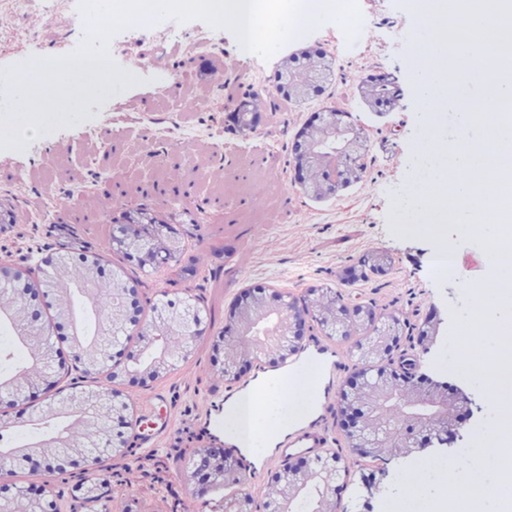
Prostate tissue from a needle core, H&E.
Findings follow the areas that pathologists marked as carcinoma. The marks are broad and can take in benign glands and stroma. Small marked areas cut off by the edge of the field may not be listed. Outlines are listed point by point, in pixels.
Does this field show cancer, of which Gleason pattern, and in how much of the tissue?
Yes: prostatic adenocarcinoma, Gleason patterns 3 and 4.
Pattern 3 in about 40% and pattern 4 in about 10% of the tissue.
Pattern 3:
304,297 246,285 215,323 197,291 144,306 131,271 90,243 0,269 0,320 26,353 0,376 0,511 59,511 52,483 116,460 138,433 129,388 152,389 191,363 208,367 220,390 280,371 309,342
307,48 290,56 274,71 269,83 271,100 256,106 243,104 227,114 224,123 236,134 255,135 264,112 273,100 305,106 308,111 306,121 288,158 288,173 297,194 311,203 324,204 340,196 343,191 354,188 367,175 371,161 371,134 367,123 396,113 402,104 403,89 398,79 389,74 359,79 359,88 370,109 371,119 354,122 342,117 331,108 329,100 342,77 341,58 323,48
468,400 460,392 423,379 383,371 360,372 346,384 339,400 345,447 310,450 280,464 264,484 263,511 293,511 302,493 314,494 309,511 338,511 352,464 407,457 442,442 463,428
Pattern 4:
113,472 105,468 90,470 69,487 70,497 81,505 77,511 111,511 114,491
101,228 101,231 109,230 109,250 125,267 150,276 171,276 180,284 191,283 207,261 228,260 240,249 233,242 215,243 198,251 205,242 206,232 197,215 185,207 172,215 152,206 137,206 120,213
184,455 184,474 193,511 259,511 243,458 234,451 207,441 197,444
380,246 363,250 352,262 338,268 330,278 309,285 304,292 319,334 333,346 345,346 350,342 347,359 355,367 378,368 412,342 417,344 422,355 434,341 439,312 434,304 426,309 418,321 412,322 402,315 390,312 377,318 375,308 368,303 354,306 345,303 346,293 354,286 393,270 394,258 390,251